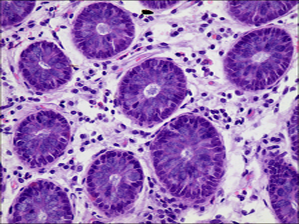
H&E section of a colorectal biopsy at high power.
Findings: bland colorectal crypts without dysplasia.